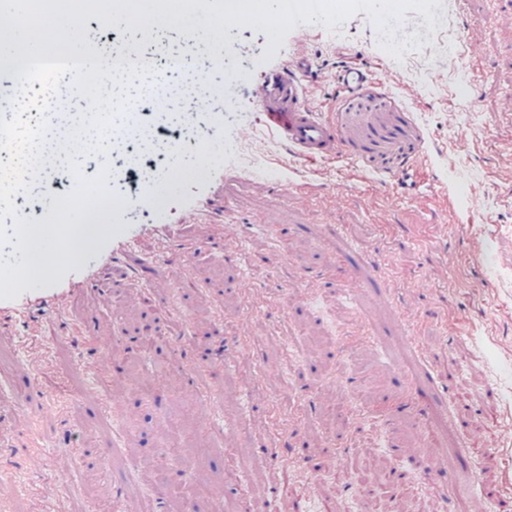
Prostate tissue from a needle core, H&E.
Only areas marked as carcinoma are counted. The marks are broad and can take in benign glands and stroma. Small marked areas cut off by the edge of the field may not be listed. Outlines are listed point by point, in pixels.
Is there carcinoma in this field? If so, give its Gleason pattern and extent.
No carcinoma. Benign prostate.